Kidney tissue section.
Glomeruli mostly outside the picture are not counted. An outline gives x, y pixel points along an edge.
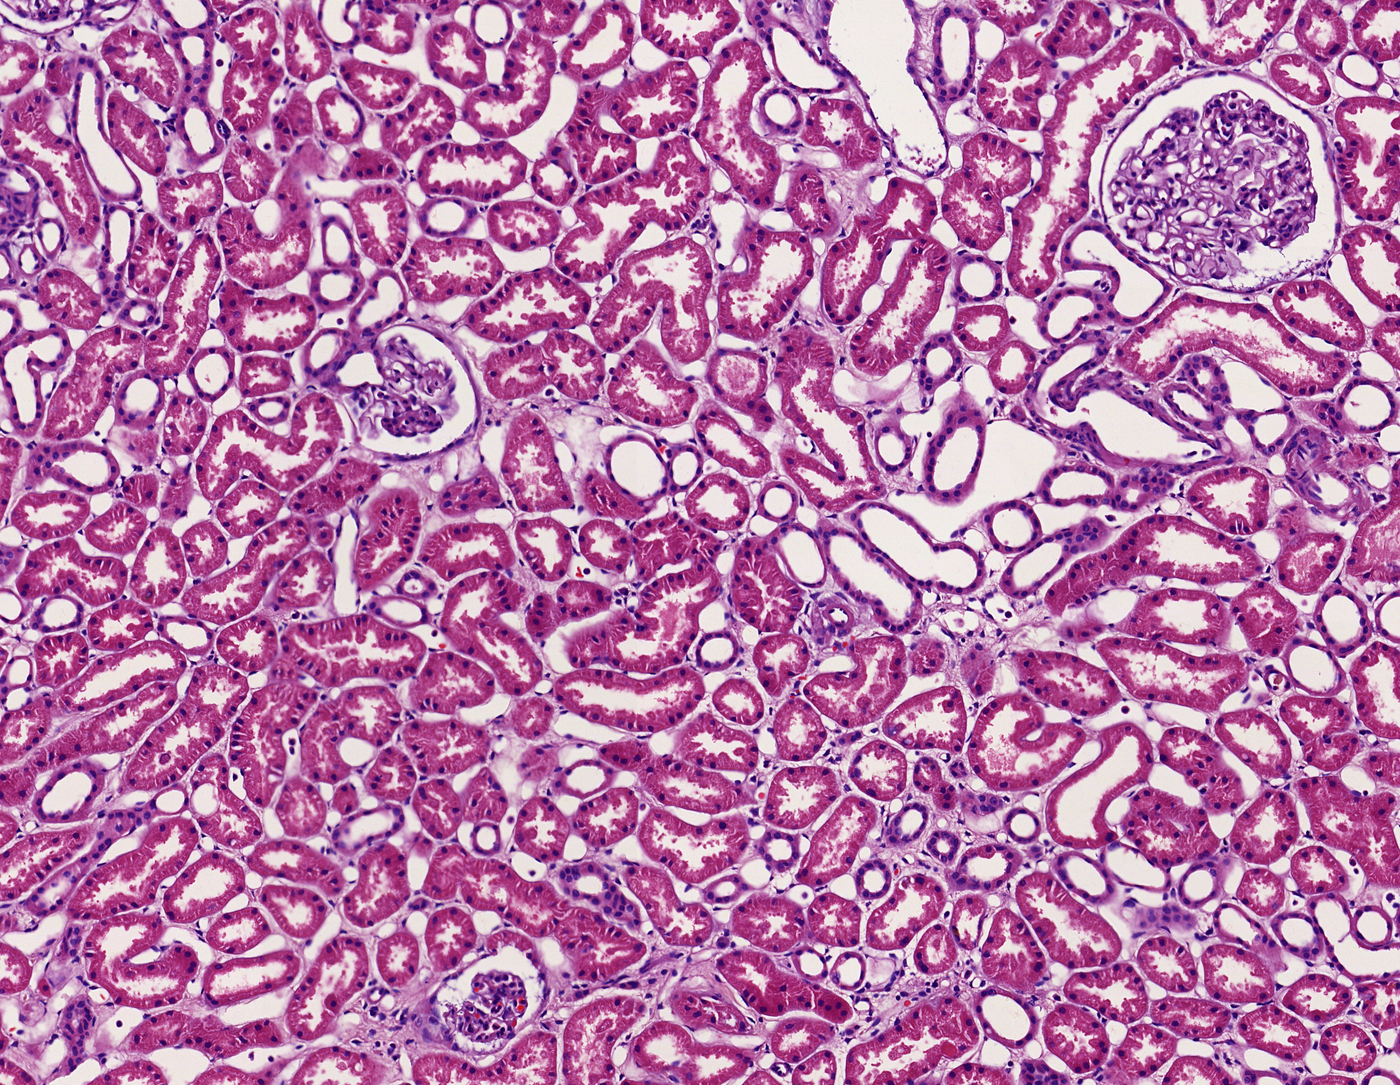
3 glomeruli, none sclerotic.
Non-sclerosed:
- 455,335 422,316 386,324 362,345 344,379 338,417 359,449 396,460 432,456 468,434 489,403 479,365
- 533,944 512,936 494,943 434,990 436,1025 450,1049 466,1059 491,1057 511,1046 530,1029 542,1010 548,989 546,963
- 1145,84 1113,123 1093,168 1095,219 1169,288 1224,300 1293,290 1336,259 1346,216 1343,162 1288,79 1240,62 1190,62